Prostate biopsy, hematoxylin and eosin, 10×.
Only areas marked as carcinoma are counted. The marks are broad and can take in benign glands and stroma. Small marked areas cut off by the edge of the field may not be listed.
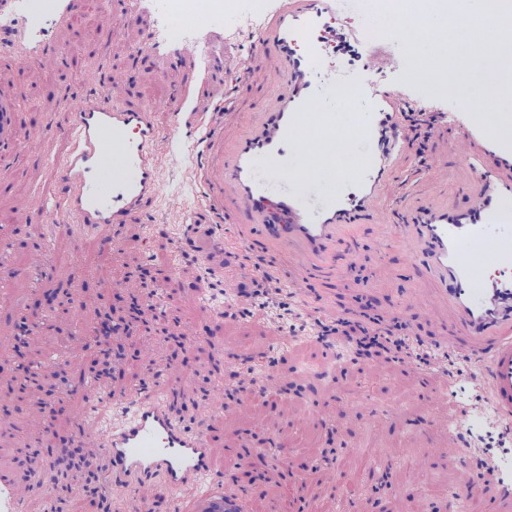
No carcinoma. Benign prostate.